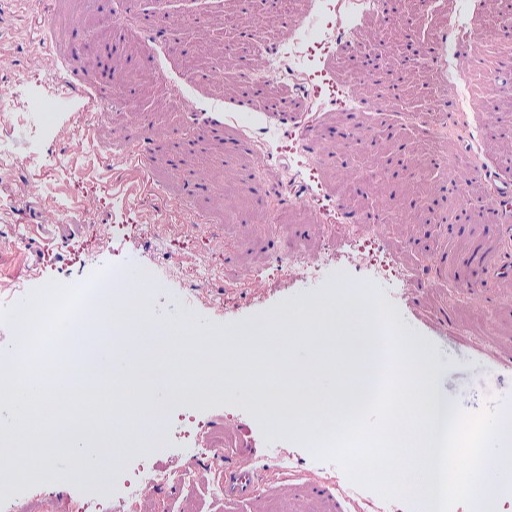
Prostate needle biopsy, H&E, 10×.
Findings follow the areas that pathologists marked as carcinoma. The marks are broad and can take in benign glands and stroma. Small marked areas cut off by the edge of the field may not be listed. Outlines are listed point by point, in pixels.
Benign prostatic tissue; no carcinoma.